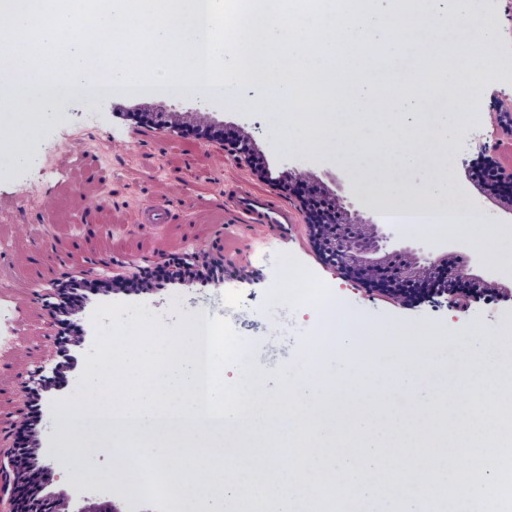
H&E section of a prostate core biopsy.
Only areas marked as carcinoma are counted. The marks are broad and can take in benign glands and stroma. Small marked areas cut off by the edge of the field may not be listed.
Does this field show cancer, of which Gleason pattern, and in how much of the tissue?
Benign prostatic tissue; no carcinoma.